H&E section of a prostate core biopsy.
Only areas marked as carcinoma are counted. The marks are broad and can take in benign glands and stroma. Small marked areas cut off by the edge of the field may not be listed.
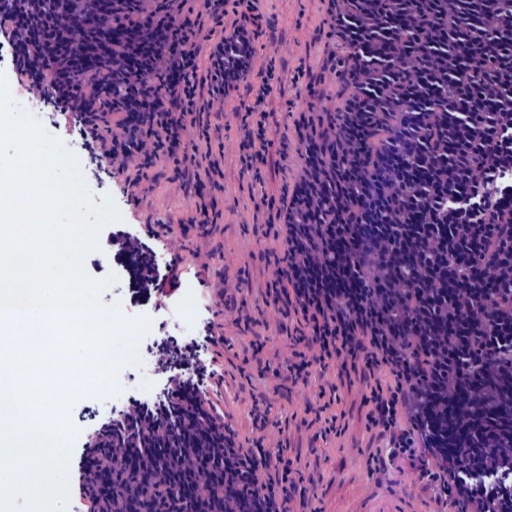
Adenocarcinoma of the prostate, Gleason pattern 5 in about 15% of the tissue.